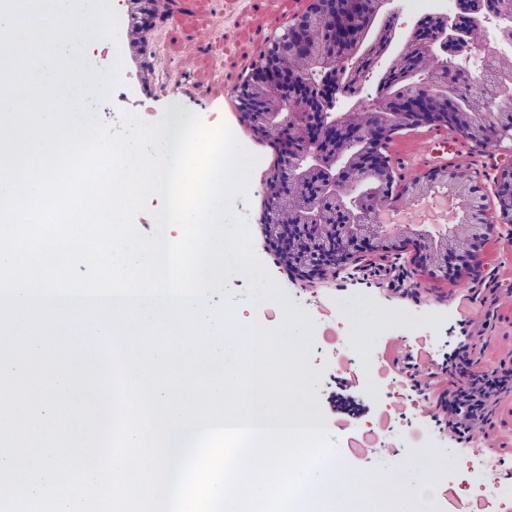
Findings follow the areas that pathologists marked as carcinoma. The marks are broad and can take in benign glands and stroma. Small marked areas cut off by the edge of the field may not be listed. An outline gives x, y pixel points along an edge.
Prostate tissue from a needle core, H&E.
Benign prostatic tissue; no carcinoma.